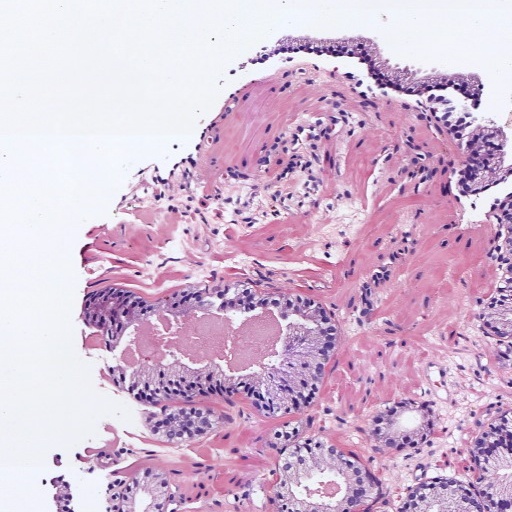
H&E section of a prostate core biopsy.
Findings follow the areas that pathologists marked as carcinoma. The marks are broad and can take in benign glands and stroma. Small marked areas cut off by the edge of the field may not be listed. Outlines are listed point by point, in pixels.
Diagnosis: adenocarcinoma of the prostate
Gleason pattern 3: nearly all of the tissue
Pattern 3:
(284, 32) (82, 233) (78, 347) (138, 427) (105, 420) (72, 458) (102, 511) (511, 511) (511, 108) (482, 115) (475, 69)